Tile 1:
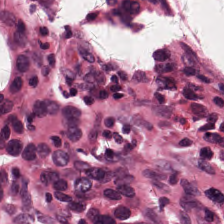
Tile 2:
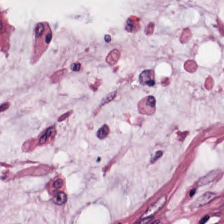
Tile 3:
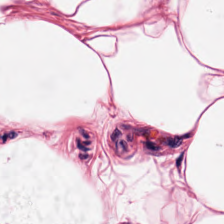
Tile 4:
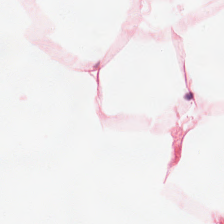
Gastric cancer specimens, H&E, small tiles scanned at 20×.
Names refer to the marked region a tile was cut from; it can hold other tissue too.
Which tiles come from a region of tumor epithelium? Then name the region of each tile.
Tile 1.
Tile 1: tumor epithelium.
Tile 2: mucin.
Tile 3: adipose tissue.
Tile 4: adipose tissue.